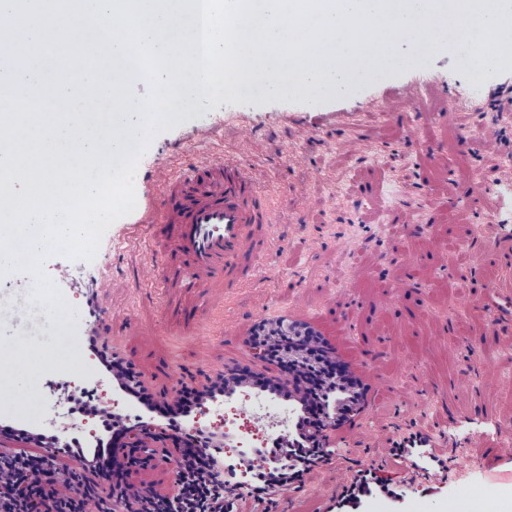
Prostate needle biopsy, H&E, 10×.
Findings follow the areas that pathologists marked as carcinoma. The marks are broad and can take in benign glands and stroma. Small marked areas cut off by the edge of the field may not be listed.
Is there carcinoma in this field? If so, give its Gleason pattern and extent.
No carcinoma. Benign prostate.